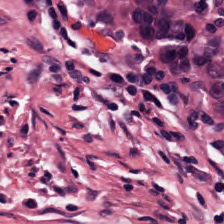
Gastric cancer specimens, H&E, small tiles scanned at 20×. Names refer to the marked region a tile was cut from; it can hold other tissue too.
Tissue type: stroma.
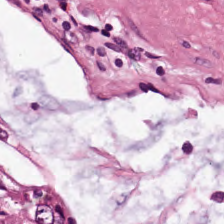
Tissue type: mucin.